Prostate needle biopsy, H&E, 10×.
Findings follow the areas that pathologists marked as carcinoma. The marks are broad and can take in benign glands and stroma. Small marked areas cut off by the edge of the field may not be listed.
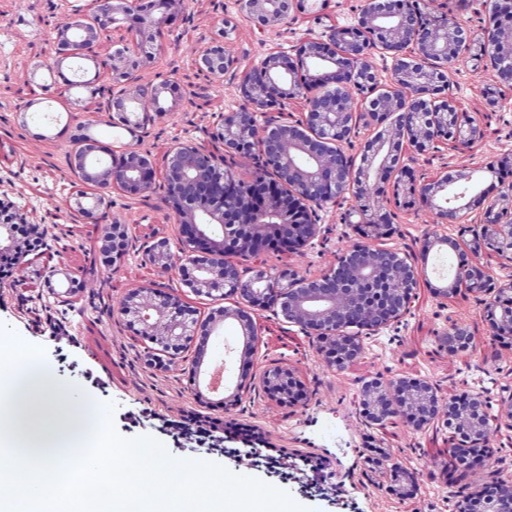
Adenocarcinoma, Gleason pattern 3 in about 30% and pattern 4 in about 5% of the tissue.